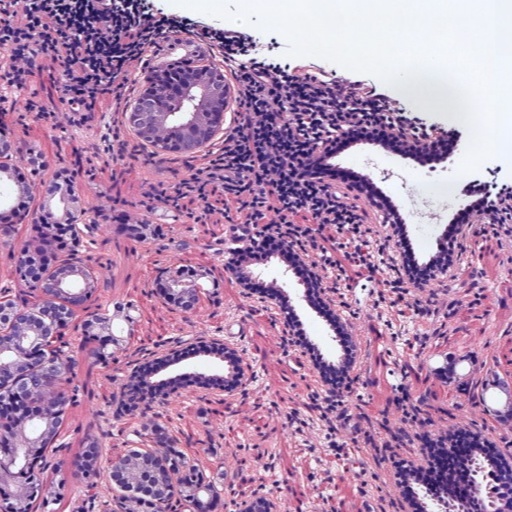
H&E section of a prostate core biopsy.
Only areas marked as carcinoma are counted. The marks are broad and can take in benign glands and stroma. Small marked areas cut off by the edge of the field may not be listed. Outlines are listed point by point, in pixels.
Diagnosis: adenocarcinoma of the prostate
Gleason pattern 4: about 10% of the tissue
Gleason pattern 3: under 5% of the tissue
Pattern 4:
139,303 117,301 97,316 83,317 53,305 34,306 22,315 16,305 0,305 2,511 31,511 46,496 59,442 93,375 135,340 131,328 145,313
Pattern 3:
0,112 0,180 7,180 12,184 12,202 7,206 0,206 1,287 9,266 9,249 12,248 14,241 21,231 30,224 32,215 34,215 36,210 36,196 29,178 16,170 9,158 11,136
40,285 48,296 78,306 95,296 97,287 93,272 77,263 74,266 61,266